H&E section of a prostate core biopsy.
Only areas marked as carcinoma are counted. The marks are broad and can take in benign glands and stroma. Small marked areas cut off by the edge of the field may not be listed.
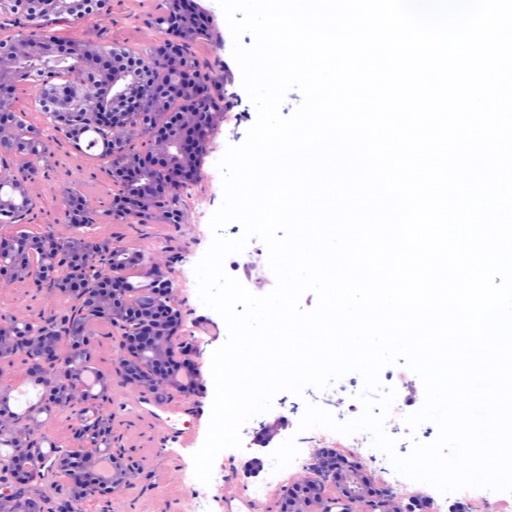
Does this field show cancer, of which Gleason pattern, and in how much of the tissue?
Yes: adenocarcinoma, Gleason pattern 4.
Pattern 4 in about 85% of the tissue.